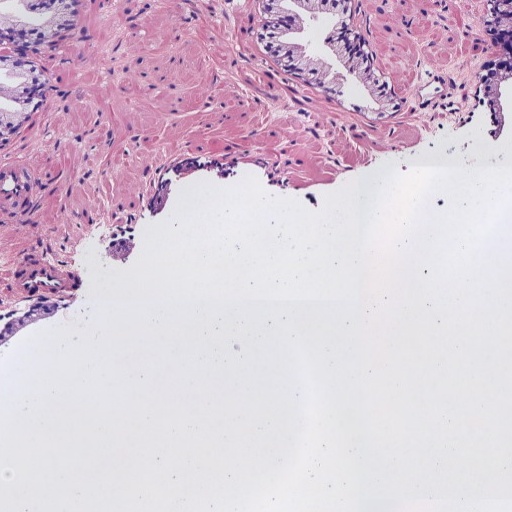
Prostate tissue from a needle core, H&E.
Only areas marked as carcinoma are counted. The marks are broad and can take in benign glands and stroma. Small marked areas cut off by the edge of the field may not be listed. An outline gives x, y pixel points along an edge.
No carcinoma. Benign prostate.